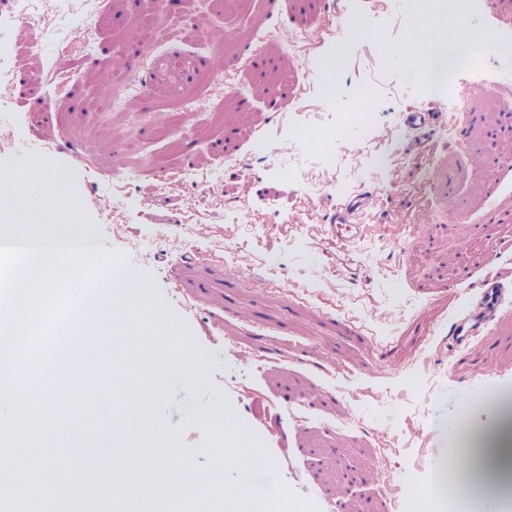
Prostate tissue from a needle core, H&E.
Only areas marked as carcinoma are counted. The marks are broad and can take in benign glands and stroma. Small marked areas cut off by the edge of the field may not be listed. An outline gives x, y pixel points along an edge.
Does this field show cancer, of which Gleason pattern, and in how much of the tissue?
No carcinoma. Benign prostate.